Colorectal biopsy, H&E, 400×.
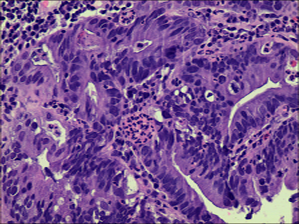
This is colorectal adenocarcinoma.